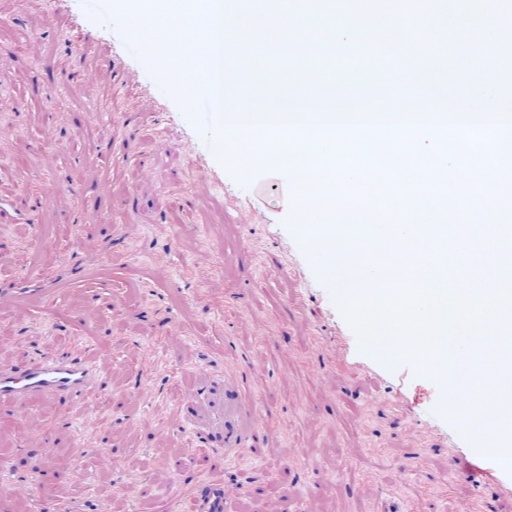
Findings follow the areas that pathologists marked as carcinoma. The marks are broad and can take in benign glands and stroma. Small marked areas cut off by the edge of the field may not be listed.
H&E section of a prostate core biopsy.
Benign prostatic tissue; no carcinoma.